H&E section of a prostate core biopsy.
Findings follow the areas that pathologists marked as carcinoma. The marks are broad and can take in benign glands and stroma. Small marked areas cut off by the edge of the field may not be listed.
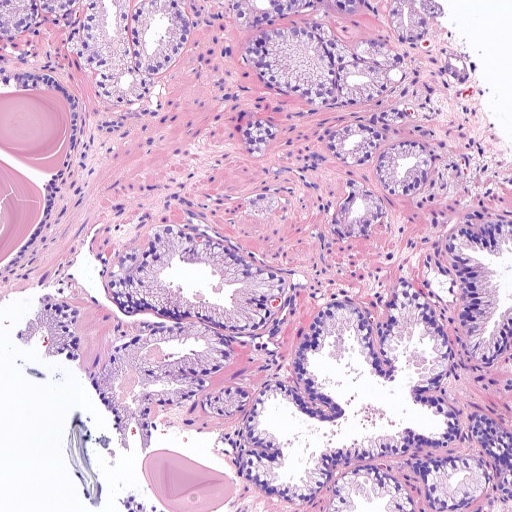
Diagnosis: adenocarcinoma of the prostate
Gleason pattern 3: about 20% of the tissue